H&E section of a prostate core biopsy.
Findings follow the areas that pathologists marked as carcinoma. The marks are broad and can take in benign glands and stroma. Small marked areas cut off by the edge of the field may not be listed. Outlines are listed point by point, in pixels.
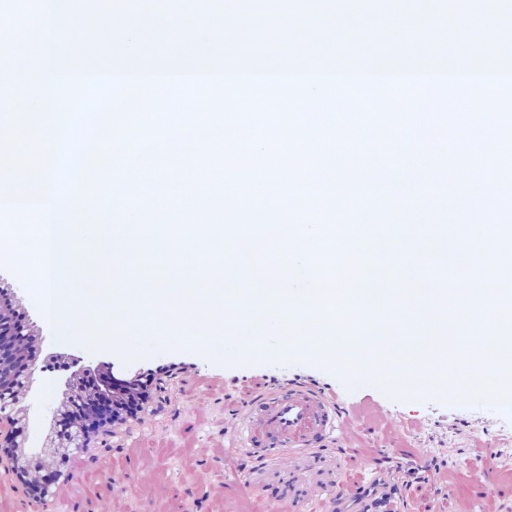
No carcinoma. Benign prostate.